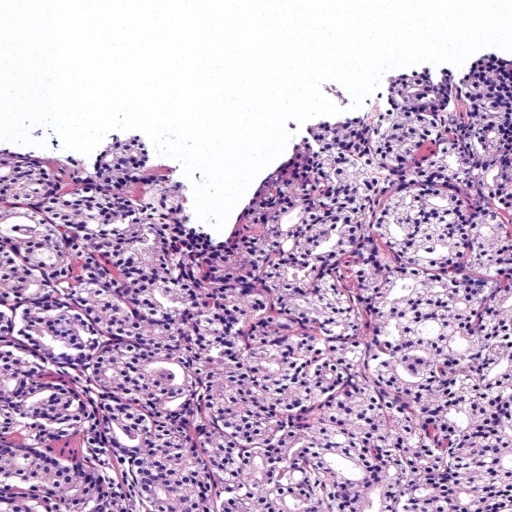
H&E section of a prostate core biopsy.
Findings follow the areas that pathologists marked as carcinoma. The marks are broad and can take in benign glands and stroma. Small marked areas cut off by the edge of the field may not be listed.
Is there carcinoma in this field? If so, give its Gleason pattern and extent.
Yes: adenocarcinoma, Gleason pattern 4.
Pattern 4 in nearly all of the tissue.
Cribriform pattern: absent.